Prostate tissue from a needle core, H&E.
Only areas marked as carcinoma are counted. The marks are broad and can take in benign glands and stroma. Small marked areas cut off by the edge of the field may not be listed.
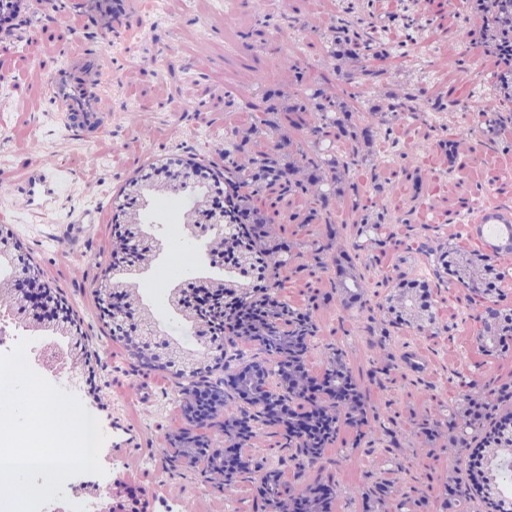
Adenocarcinoma of the prostate, Gleason pattern 4 in about 45% of the tissue.
No cribriform glands.